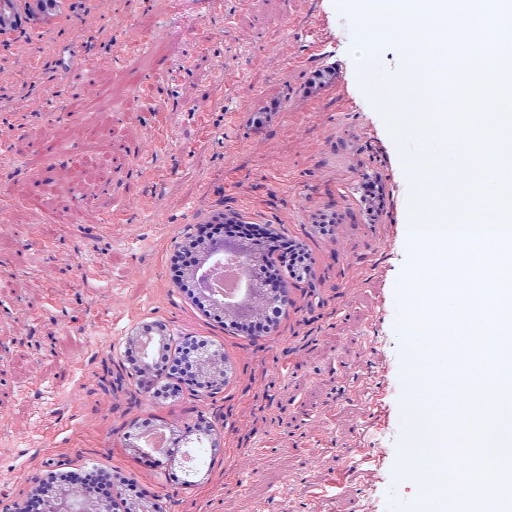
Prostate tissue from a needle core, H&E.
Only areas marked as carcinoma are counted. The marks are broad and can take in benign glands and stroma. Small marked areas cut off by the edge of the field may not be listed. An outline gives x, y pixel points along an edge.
Diagnosis: prostatic adenocarcinoma
Gleason pattern 3: about 30% of the tissue
Pattern 3:
(316, 211) (282, 186) (227, 168) (172, 194) (152, 254) (88, 338) (81, 388) (2, 463) (0, 511) (147, 511) (178, 493) (230, 422) (226, 378) (243, 352) (243, 325) (298, 286) (328, 247)